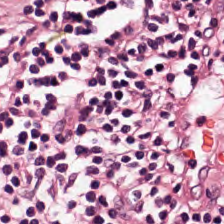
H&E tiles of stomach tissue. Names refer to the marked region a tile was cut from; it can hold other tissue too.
Region of lymphocyte aggregate.
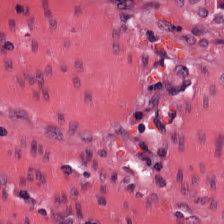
Region of muscle.
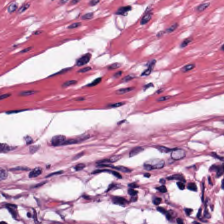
Region of muscle.
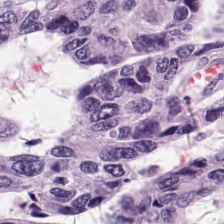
Region of tumor epithelium.
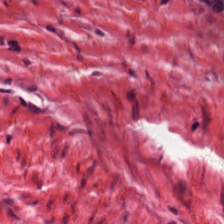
Region of muscle.
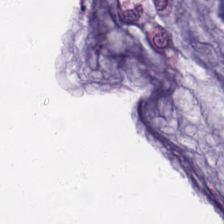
Region of mucus.